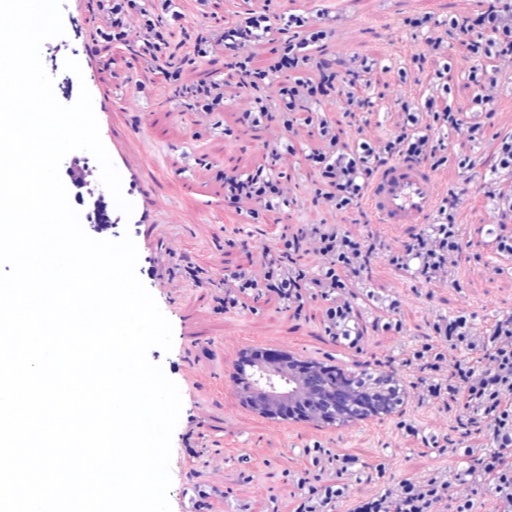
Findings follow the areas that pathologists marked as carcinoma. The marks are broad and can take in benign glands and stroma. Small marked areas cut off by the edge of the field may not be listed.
H&E section of a prostate core biopsy.
Adenocarcinoma of the prostate, Gleason pattern 5 in under 5% of the tissue.